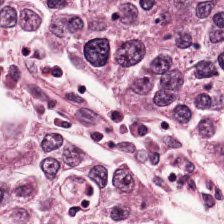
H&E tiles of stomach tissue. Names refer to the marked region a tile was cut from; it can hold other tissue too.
Tumor epithelium.
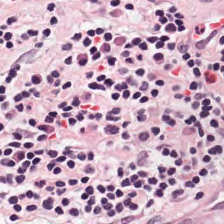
Lymphocyte aggregate.
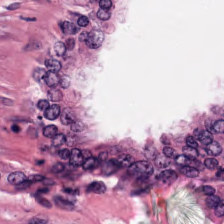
Tumor epithelium.
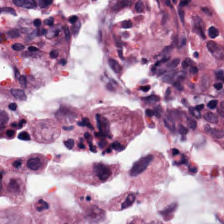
Tumor epithelium.